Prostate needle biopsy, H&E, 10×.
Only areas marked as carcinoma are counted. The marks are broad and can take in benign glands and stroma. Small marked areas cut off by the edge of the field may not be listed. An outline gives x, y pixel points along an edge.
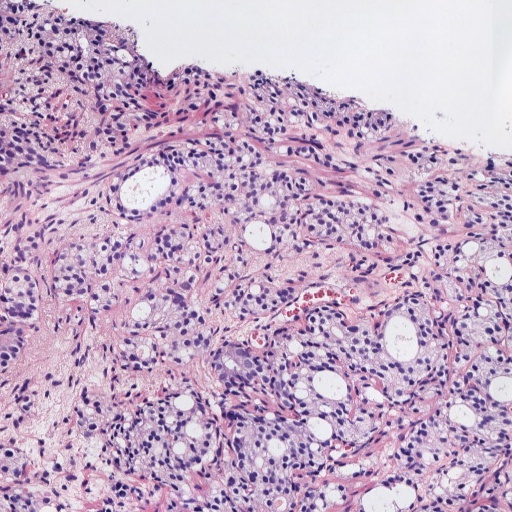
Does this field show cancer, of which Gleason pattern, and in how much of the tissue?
Yes: prostatic adenocarcinoma, Gleason pattern 4.
Pattern 4 in nearly all of the tissue.
Cribriform pattern: absent.
Pattern 4:
0,13 0,511 511,511 511,175 281,97 114,92 82,41